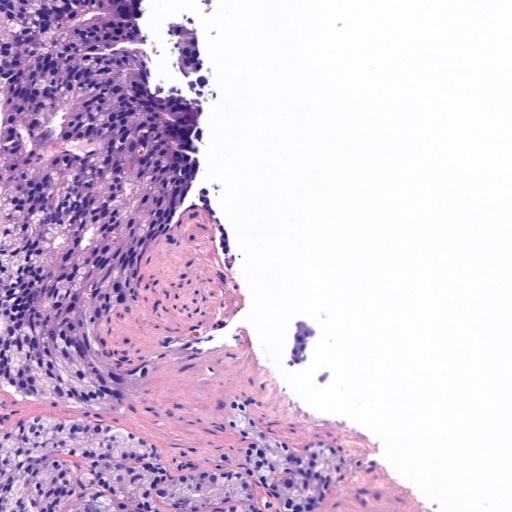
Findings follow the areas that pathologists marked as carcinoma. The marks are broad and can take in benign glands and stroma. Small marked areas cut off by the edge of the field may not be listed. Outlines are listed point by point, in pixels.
Prostate biopsy, hematoxylin and eosin, 10×.
Adenocarcinoma of the prostate, Gleason pattern 4 in about 70% of the tissue.
Pattern 4:
(336, 453) (318, 443) (300, 454) (255, 428) (236, 396) (223, 413) (247, 446) (240, 473) (195, 460) (172, 466) (137, 431) (41, 412) (0, 436) (0, 511) (265, 511) (258, 492) (280, 511) (315, 511) (335, 485)
(0, 0) (0, 190) (25, 185) (0, 197) (0, 386) (113, 417) (155, 371) (114, 367) (95, 333) (135, 307) (191, 193) (197, 136) (186, 110) (124, 135) (158, 109) (136, 63) (146, 0)